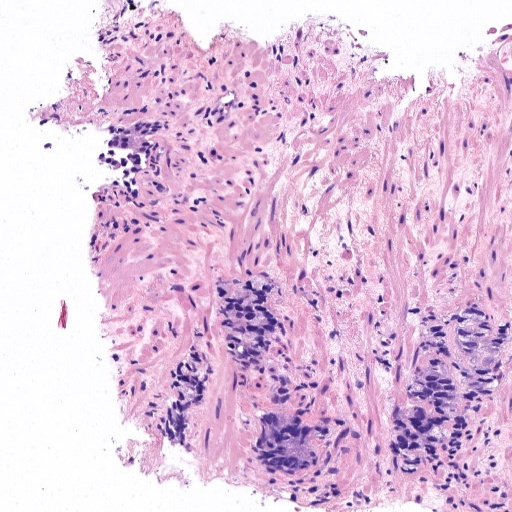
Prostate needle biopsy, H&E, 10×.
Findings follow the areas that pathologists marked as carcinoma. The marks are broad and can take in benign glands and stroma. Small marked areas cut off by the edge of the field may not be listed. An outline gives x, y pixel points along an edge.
Adenocarcinoma of the prostate, Gleason pattern 5 in about 10% of the tissue.
Pattern 5:
194,343 189,343 185,353 185,361 178,362 173,370 171,368 169,369 171,378 169,384 170,390 177,396 174,402 168,406 168,410 164,412 163,416 157,417 156,428 160,438 170,440 174,446 183,448 187,452 190,450 185,443 185,438 190,420 186,416 186,413 204,401 205,385 214,371 213,365 210,362 202,361
215,284 217,311 221,315 219,324 228,332 225,344 229,356 237,362 247,361 257,367 272,346 267,337 278,328 277,316 264,307 274,291 273,285 258,275 252,275 234,287
305,409 293,412 290,417 271,412 260,415 260,435 251,453 266,476 300,479 322,463 323,456 310,439 315,427 303,423
510,321 503,319 493,325 486,313 465,306 441,324 426,328 436,350 421,382 413,380 403,388 406,408 392,405 387,411 394,438 386,443 404,474 417,477 426,462 433,463 444,452 451,460 459,454 471,419 503,381 500,357 511,339